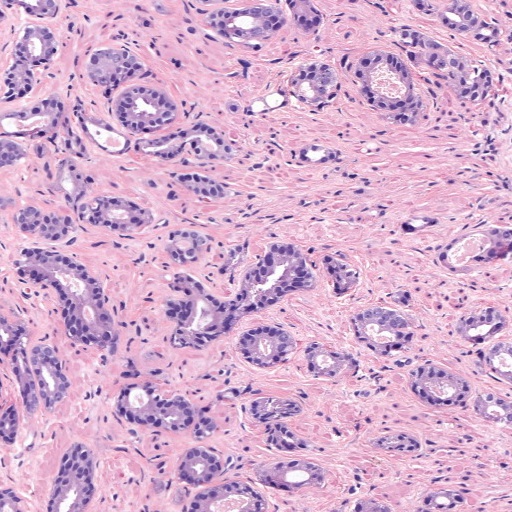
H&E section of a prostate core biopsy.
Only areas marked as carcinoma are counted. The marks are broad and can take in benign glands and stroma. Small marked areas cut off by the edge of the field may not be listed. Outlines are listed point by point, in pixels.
Adenocarcinoma, Gleason pattern 3 in about 45% of the tissue.
Pattern 3:
(0, 0) (0, 23) (21, 33) (3, 80) (0, 134) (25, 144) (64, 121) (66, 157) (54, 195) (80, 228) (67, 250) (16, 252) (19, 271) (58, 295) (61, 319) (55, 340) (41, 346) (0, 309) (0, 355) (18, 376) (23, 396) (0, 413) (7, 440) (0, 511) (136, 511) (168, 503) (189, 511) (347, 511) (315, 507) (329, 474) (308, 460) (311, 440) (287, 424) (303, 402) (263, 397) (212, 417) (168, 390) (168, 364) (192, 347) (234, 343) (239, 367) (260, 377) (292, 356) (324, 379) (363, 354) (392, 359) (412, 349) (412, 407) (453, 413) (471, 404) (490, 423) (511, 430) (511, 342) (499, 340) (507, 316) (478, 307) (406, 323) (391, 310) (342, 310) (357, 278) (344, 257) (324, 254) (309, 266) (295, 248) (276, 246) (251, 261) (239, 240) (211, 244) (145, 205) (101, 193) (103, 164) (119, 153) (135, 151) (151, 162) (186, 153) (192, 166) (175, 175) (176, 186) (191, 198) (218, 202) (227, 191) (208, 167) (239, 157) (222, 133) (182, 118) (162, 90) (168, 99) (114, 89) (110, 125) (76, 103) (74, 119) (64, 120) (61, 94) (43, 87) (36, 72) (59, 51) (55, 24) (72, 0)
(195, 0) (208, 7) (207, 31) (227, 46) (271, 39) (286, 19) (282, 0)
(469, 499) (467, 499) (464, 495) (462, 495) (461, 492) (451, 492) (450, 491) (440, 492) (435, 495) (427, 496) (425, 499) (424, 498) (420, 502) (416, 503) (411, 508) (410, 507) (399, 510) (395, 507) (393, 507) (392, 505) (391, 506) (388, 504) (389, 503) (382, 501) (376, 497) (375, 498) (372, 495) (360, 495) (358, 496) (357, 499) (355, 499) (352, 511) (439, 511) (440, 510) (455, 510) (456, 508) (459, 508) (463, 506) (466, 502) (467, 503)